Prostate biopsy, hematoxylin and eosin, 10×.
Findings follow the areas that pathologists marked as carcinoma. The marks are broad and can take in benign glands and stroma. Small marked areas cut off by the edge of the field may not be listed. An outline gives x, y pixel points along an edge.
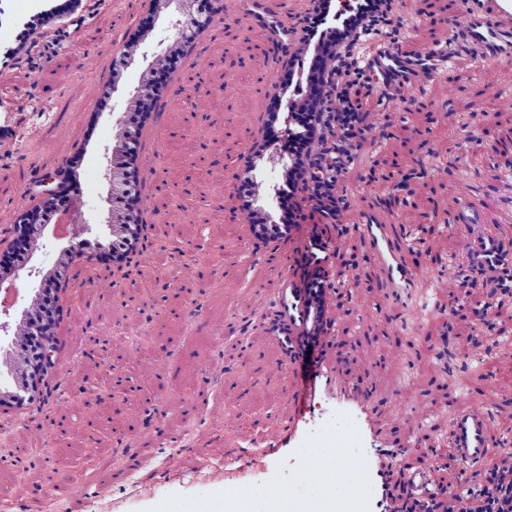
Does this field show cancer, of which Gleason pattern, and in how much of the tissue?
Benign prostatic tissue; no carcinoma.